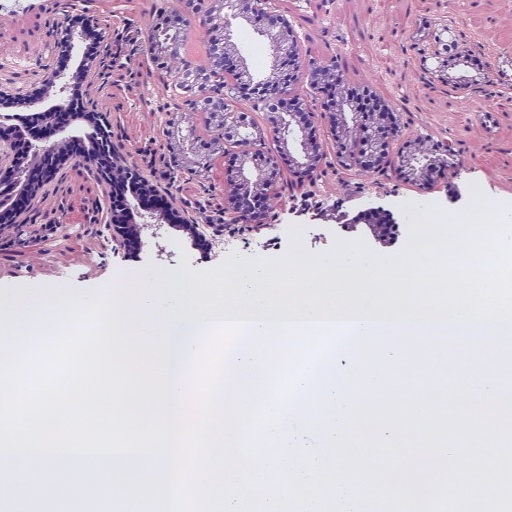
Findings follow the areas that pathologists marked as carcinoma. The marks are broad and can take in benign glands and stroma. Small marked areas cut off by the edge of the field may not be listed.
H&E section of a prostate core biopsy.
Adenocarcinoma of the prostate, Gleason pattern 3 in about 35% of the tissue.